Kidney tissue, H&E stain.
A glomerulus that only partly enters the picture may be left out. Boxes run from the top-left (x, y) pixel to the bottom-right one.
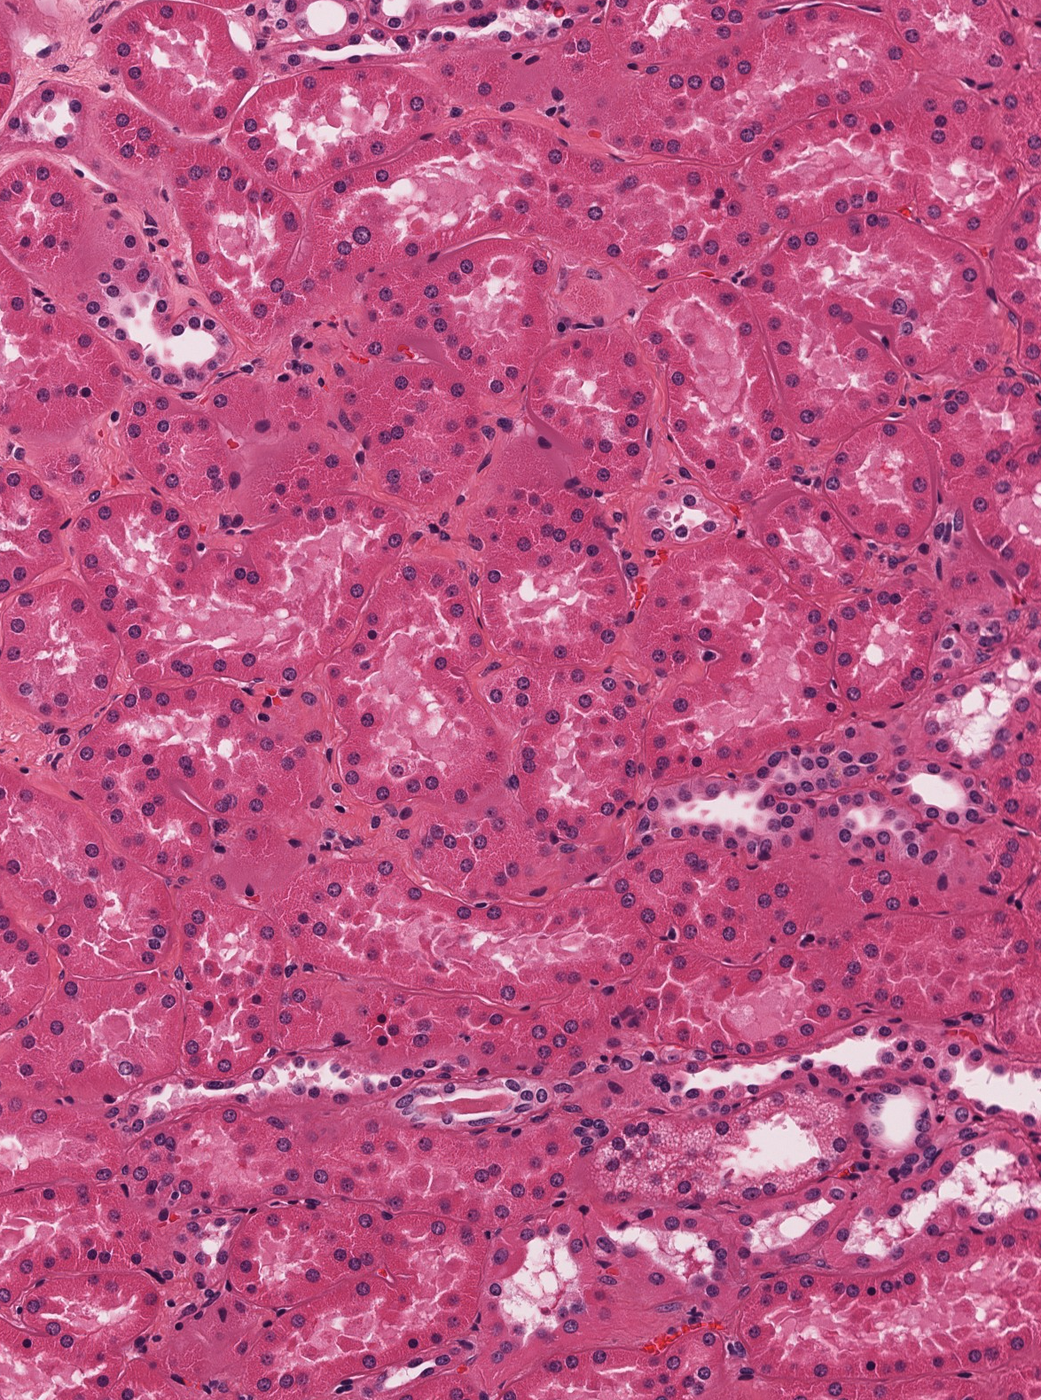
This field holds no glomerulus.